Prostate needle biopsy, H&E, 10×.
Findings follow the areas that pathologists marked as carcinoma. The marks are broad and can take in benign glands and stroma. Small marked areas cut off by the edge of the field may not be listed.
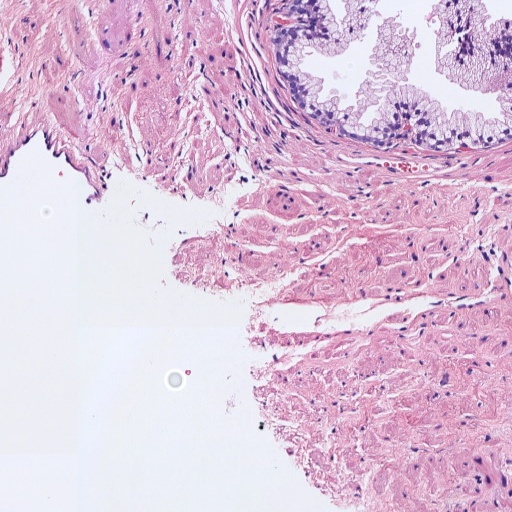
Benign prostatic tissue; no carcinoma.